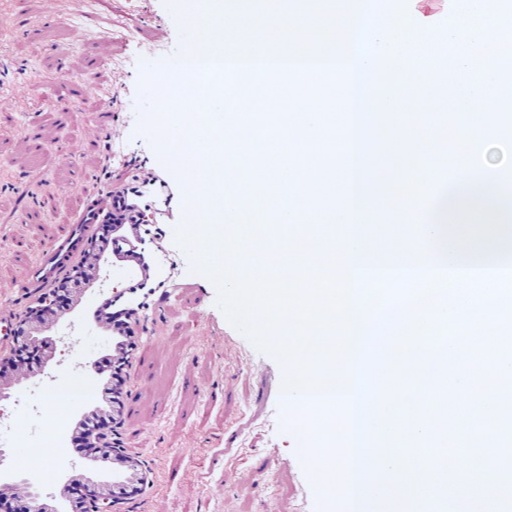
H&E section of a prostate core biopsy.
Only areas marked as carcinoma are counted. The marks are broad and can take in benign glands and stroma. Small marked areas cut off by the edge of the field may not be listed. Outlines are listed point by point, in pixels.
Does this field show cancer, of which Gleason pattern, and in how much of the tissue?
No carcinoma. Benign prostate.